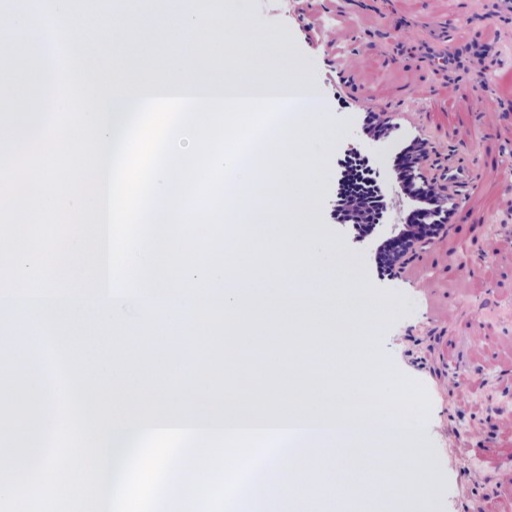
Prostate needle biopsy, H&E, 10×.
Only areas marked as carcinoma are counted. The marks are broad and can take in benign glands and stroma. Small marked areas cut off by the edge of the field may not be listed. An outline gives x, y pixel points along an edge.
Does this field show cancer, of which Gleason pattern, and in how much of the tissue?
Benign prostatic tissue; no carcinoma.